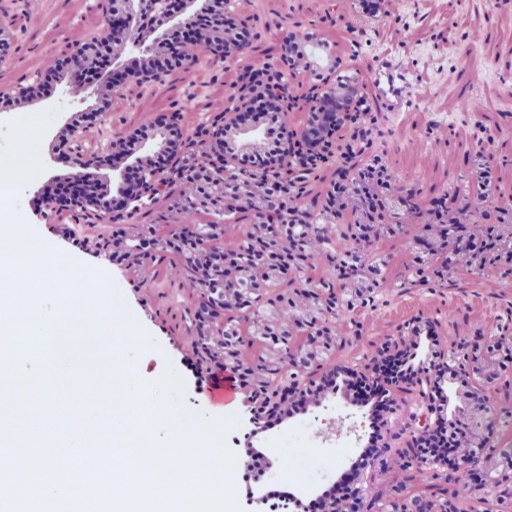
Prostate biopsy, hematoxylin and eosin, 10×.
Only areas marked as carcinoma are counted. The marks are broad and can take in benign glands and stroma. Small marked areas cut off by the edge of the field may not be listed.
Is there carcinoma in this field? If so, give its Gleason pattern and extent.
Yes: prostatic adenocarcinoma, Gleason pattern 5.
Pattern 5 in about 15% of the tissue.